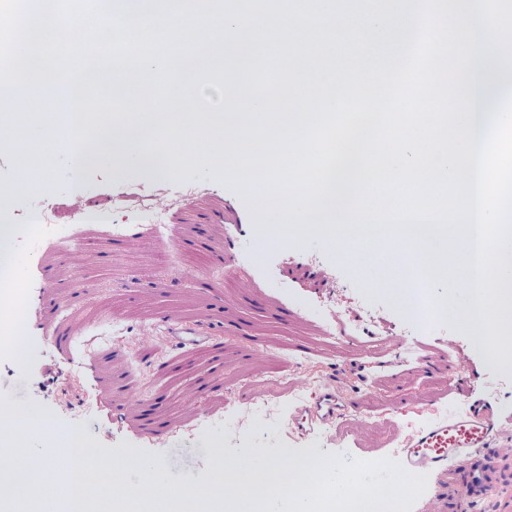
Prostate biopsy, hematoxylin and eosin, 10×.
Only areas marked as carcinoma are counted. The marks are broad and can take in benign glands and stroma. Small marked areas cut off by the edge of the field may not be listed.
No carcinoma. Benign prostate.